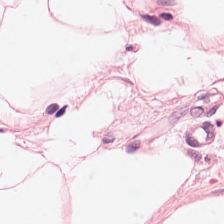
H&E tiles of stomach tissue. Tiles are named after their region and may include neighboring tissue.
Tissue type: adipose tissue.
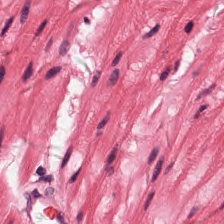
Tissue type: muscle.
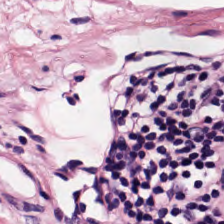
Tissue type: lymphocyte aggregate.
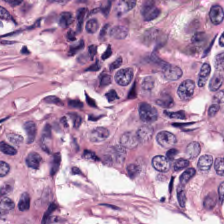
Tissue type: tumor epithelium.
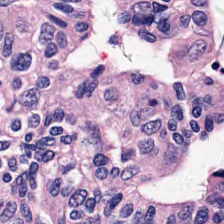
Tissue type: tumor epithelium.
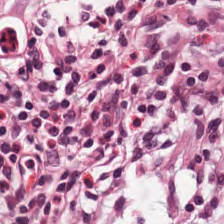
Tissue type: lymphocyte aggregate.